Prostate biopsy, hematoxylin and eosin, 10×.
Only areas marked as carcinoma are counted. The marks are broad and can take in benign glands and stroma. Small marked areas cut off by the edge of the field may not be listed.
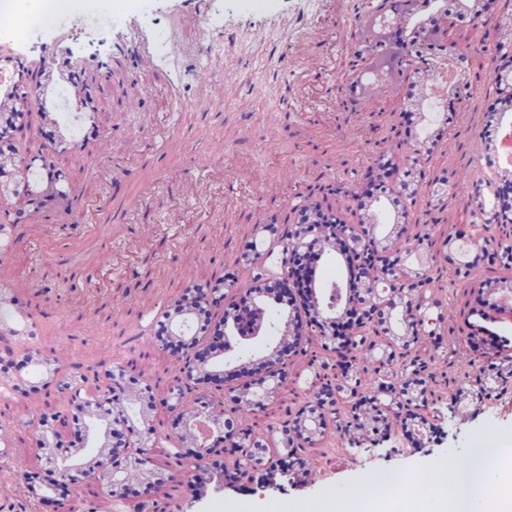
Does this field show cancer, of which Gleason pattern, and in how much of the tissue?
Yes: prostatic adenocarcinoma, Gleason pattern 4.
Pattern 4 in about 55% of the tissue.
Cribriform pattern: absent.